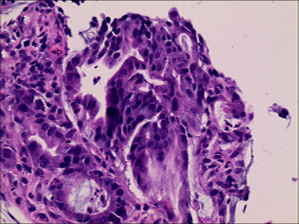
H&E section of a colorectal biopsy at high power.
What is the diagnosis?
Adenocarcinoma.